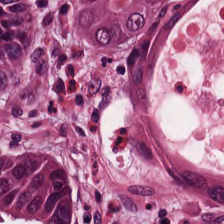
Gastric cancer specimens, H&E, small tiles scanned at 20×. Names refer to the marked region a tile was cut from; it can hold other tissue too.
Region of tumor epithelium.
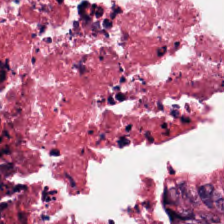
Region of debris.
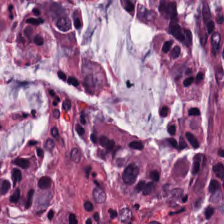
Region of tumor epithelium.
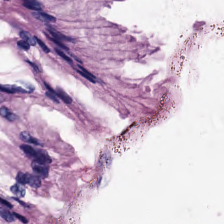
Region of normal mucosa.
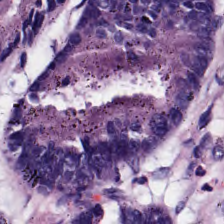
Region of tumor epithelium.
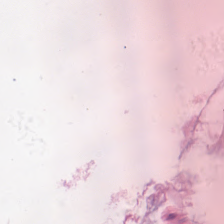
Region of mucus.
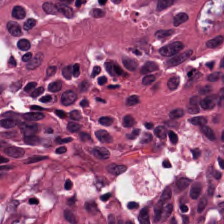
Region of tumor epithelium.
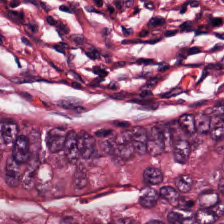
Region of tumor epithelium.